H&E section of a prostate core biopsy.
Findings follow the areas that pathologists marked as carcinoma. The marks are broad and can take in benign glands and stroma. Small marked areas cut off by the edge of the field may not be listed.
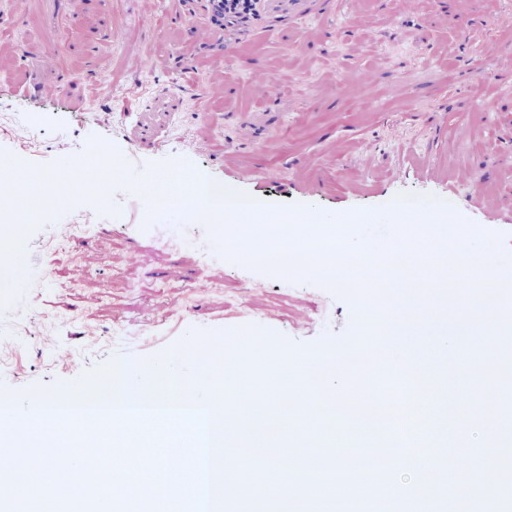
No carcinoma. Benign prostate.